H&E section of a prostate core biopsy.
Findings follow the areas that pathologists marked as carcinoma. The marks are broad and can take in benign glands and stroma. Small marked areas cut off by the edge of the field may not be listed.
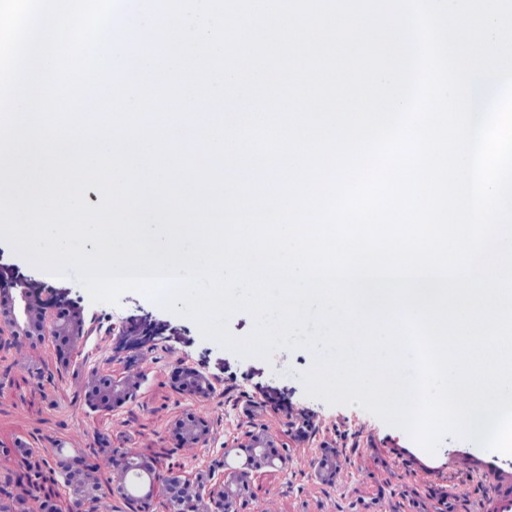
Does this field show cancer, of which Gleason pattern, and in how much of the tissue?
Yes: adenocarcinoma of the prostate, Gleason pattern 4.
Pattern 4 in about 65% of the tissue.
Cribriform pattern: absent.